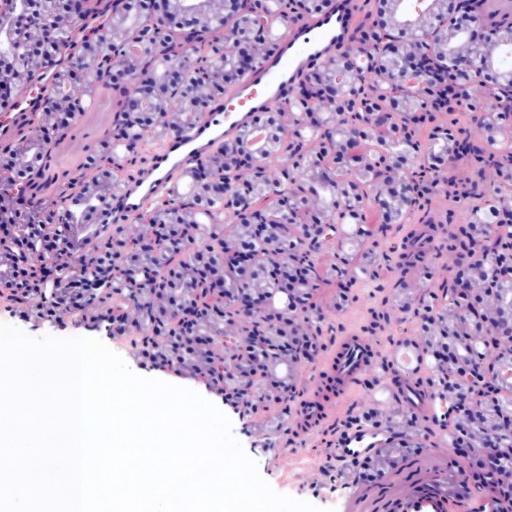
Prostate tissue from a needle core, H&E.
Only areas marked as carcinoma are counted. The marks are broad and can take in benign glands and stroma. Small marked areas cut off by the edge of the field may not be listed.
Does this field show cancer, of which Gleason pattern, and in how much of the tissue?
Yes: adenocarcinoma of the prostate, Gleason pattern 4.
Pattern 4 in nearly all of the tissue.